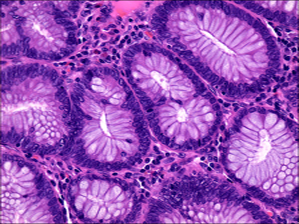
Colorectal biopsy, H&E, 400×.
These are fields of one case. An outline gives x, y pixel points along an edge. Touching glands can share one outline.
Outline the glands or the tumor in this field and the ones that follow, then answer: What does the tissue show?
Epithelium in the picture above:
(0, 0) (0, 56) (20, 54) (58, 60) (74, 50) (76, 24) (72, 19) (82, 0)
(0, 70) (0, 142) (28, 151) (71, 154) (81, 166) (106, 170) (128, 167) (145, 153) (149, 138) (127, 84) (112, 69) (93, 68) (81, 75) (71, 108) (62, 80) (52, 68) (21, 63)
(1, 156) (0, 221) (62, 223) (58, 201) (48, 182) (18, 155)
(70, 180) (68, 200) (83, 223) (132, 223) (140, 202) (125, 181) (92, 173)
(131, 45) (124, 54) (124, 68) (157, 138) (181, 149) (208, 141) (220, 117) (219, 104) (211, 92) (163, 48) (147, 43)
(144, 222) (269, 223) (257, 205) (229, 189) (223, 181) (185, 176) (164, 187) (160, 197) (149, 200) (151, 209)
(155, 8) (157, 33) (212, 84) (245, 94) (273, 80) (279, 65) (275, 42) (242, 10) (224, 0) (165, 0)
(243, 108) (225, 132) (219, 160) (249, 193) (271, 206) (288, 205) (298, 198) (298, 123) (279, 110)
(234, 0) (265, 18) (298, 29) (298, 0)
(296, 66) (292, 72) (288, 93) (293, 106) (298, 108) (298, 66)
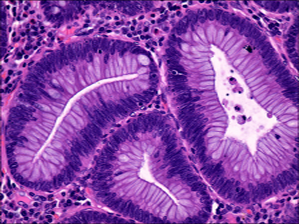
Epithelium in the picture above:
(0, 0) (0, 57) (2, 57) (5, 52) (6, 23) (3, 0)
(149, 52) (97, 37) (42, 58) (5, 126) (14, 178) (45, 191) (73, 182) (100, 128) (156, 94) (156, 64)
(41, 0) (46, 19) (55, 27) (64, 19) (76, 18) (84, 4) (107, 6) (129, 15) (139, 10) (148, 11) (152, 5) (151, 0)
(68, 219) (68, 223) (132, 223) (97, 211) (83, 211)
(110, 137) (91, 171) (104, 203) (144, 223) (205, 222) (211, 198) (175, 148) (164, 117) (142, 115)
(188, 10) (169, 34) (168, 83) (206, 176) (237, 202) (297, 183) (298, 80) (254, 23)
(254, 0) (264, 9) (270, 11) (277, 10) (283, 12) (294, 7) (298, 8) (298, 0)
(298, 16) (286, 33) (282, 32) (281, 39) (287, 48) (289, 58) (298, 69)
Low-grade dysplasia (intraepithelial neoplasia).